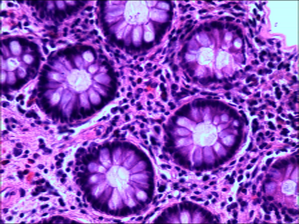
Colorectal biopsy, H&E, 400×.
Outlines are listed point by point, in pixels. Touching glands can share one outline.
Glands:
36,44 19,36 0,40 0,95 20,88 35,76 41,57
27,4 33,6 42,18 61,21 75,14 87,0 27,0
91,46 67,46 49,55 39,73 37,105 48,116 62,122 81,119 113,98 114,71 107,58
79,148 76,152 79,168 76,182 83,192 83,200 94,209 125,216 151,200 154,190 151,163 140,148 116,139 105,141 96,148
98,0 108,39 127,51 157,44 171,24 171,0
154,223 218,223 218,220 215,215 207,209 201,207 191,201 182,201 175,203 170,207 164,209 155,219
197,98 179,108 163,124 162,149 169,152 178,165 207,170 234,156 243,123 229,103
238,26 212,21 192,30 179,52 182,67 202,84 218,82 231,75 244,63 244,41
291,154 273,163 263,182 262,196 277,207 296,215 298,214 298,155
Findings: bland colorectal crypts without dysplasia.